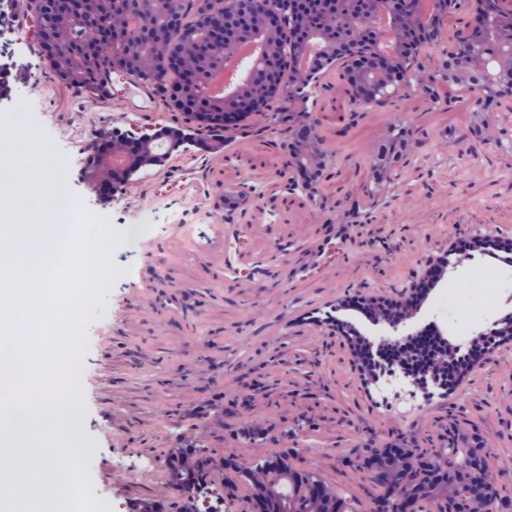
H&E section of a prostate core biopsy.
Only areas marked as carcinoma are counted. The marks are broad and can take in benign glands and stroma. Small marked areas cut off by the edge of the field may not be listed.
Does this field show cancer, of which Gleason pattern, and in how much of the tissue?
Yes: prostatic adenocarcinoma, Gleason pattern 4.
Pattern 4 in about 45% of the tissue.
There is a cribriform component.